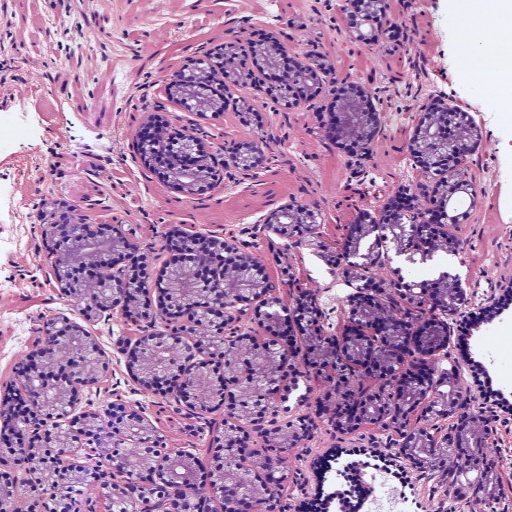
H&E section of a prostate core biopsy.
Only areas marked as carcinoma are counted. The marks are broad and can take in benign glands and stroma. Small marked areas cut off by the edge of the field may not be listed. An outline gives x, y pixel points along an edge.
Adenocarcinoma of the prostate, Gleason pattern 4 in about 25% of the tissue.
Cribriform pattern: absent.
Pattern 4:
(297, 304) (276, 296) (208, 340) (126, 345) (67, 307) (0, 358) (0, 511) (286, 511) (282, 484) (320, 435)